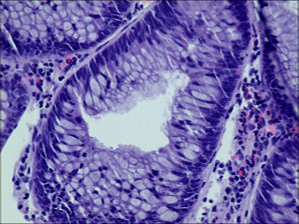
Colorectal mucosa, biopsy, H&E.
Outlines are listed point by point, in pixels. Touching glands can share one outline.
Epithelium:
0,48 40,53 94,45 116,29 132,0 0,0
7,65 0,67 0,150 24,111 25,101 28,99 28,93 20,84 20,77 12,73
244,0 160,0 70,76 15,166 25,217 182,219 203,185 250,37
298,139 288,141 262,166 266,179 259,183 251,223 298,223
259,0 267,81 281,113 298,122 298,0
Impression: low-grade intraepithelial neoplasia.